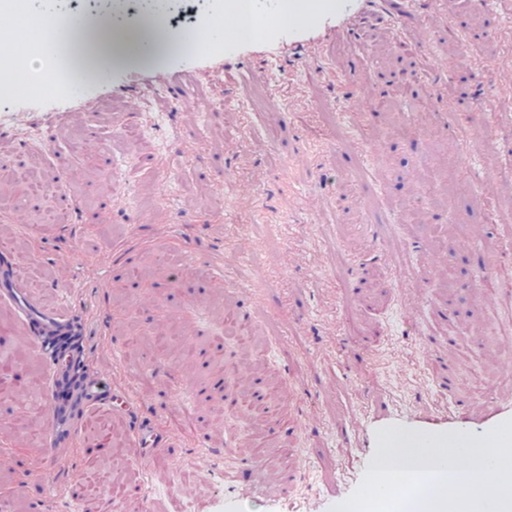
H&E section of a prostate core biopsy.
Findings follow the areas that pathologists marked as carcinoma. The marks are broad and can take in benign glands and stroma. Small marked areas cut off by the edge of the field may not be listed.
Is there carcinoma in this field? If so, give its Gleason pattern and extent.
Benign prostatic tissue; no carcinoma.